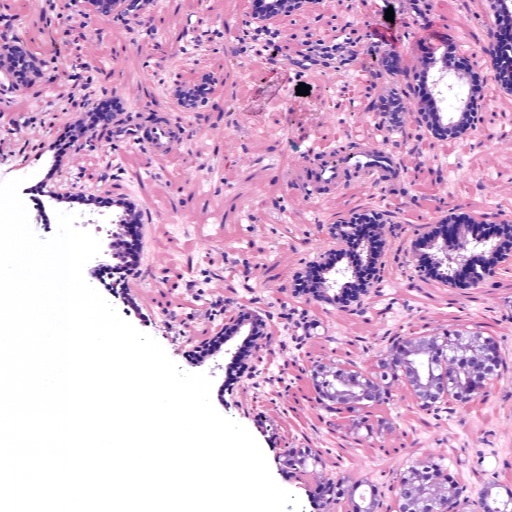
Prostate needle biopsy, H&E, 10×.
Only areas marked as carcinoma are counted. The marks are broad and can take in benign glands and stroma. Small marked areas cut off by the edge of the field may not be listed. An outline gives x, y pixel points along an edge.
Adenocarcinoma of the prostate, Gleason pattern 4 in about 10% of the tissue.
Pattern 4:
397,335 387,351 422,441 375,511 511,511 511,326 438,323